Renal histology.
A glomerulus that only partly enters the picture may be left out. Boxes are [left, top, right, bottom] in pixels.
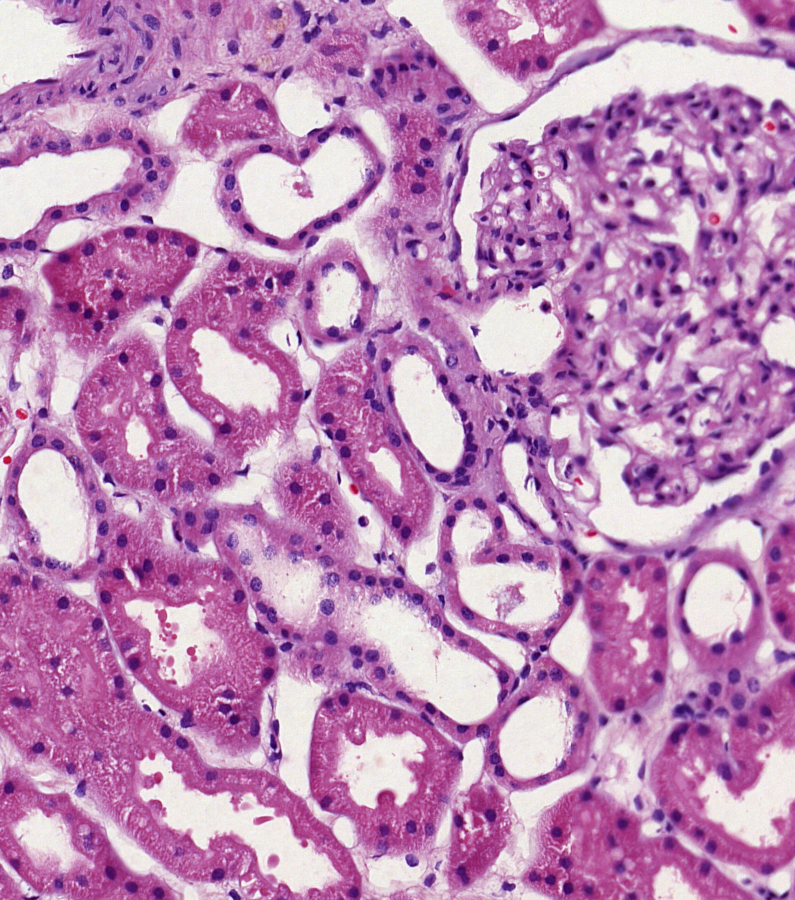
One non-sclerosed glomerulus.
Non-sclerosed:
- [460, 23, 794, 584] (cut by the edge)